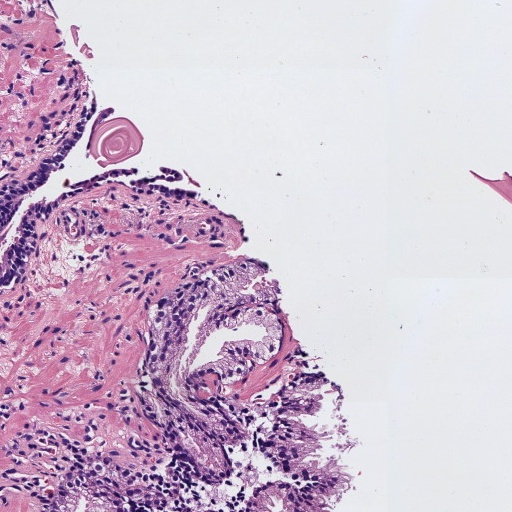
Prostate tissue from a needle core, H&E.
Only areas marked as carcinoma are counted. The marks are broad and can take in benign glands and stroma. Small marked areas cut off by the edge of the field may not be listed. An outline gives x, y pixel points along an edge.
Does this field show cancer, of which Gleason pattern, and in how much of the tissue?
No carcinoma. Benign prostate.